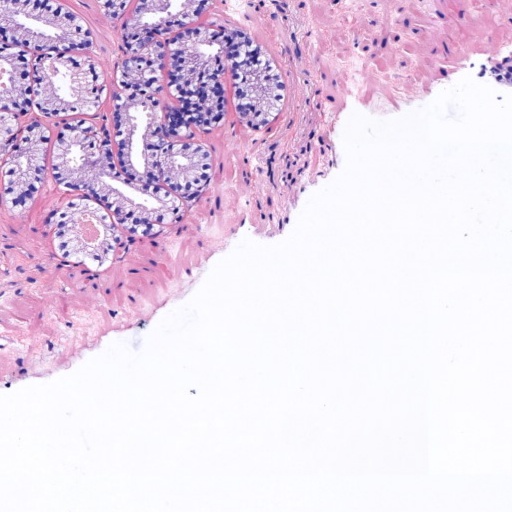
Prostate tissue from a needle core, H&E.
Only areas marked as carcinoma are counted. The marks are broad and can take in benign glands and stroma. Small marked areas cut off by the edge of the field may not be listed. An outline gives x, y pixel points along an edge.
Prostatic adenocarcinoma, Gleason pattern 3 in about 55% of the tissue.
Pattern 3:
(0, 236) (110, 271) (223, 193) (227, 151) (286, 132) (304, 87) (226, 0) (0, 0)